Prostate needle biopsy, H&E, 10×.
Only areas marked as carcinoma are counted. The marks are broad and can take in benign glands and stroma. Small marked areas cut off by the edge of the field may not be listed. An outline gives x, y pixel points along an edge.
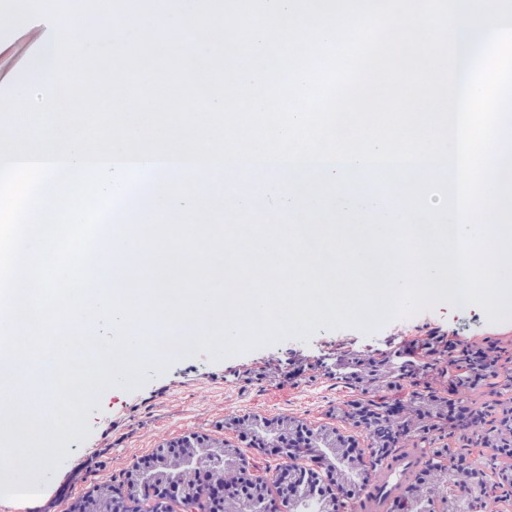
Diagnosis: adenocarcinoma
Gleason pattern 4: about 75% of the tissue
No cribriform glands.
Pattern 4:
511,328 446,359 355,362 276,401 210,410 0,511 511,511